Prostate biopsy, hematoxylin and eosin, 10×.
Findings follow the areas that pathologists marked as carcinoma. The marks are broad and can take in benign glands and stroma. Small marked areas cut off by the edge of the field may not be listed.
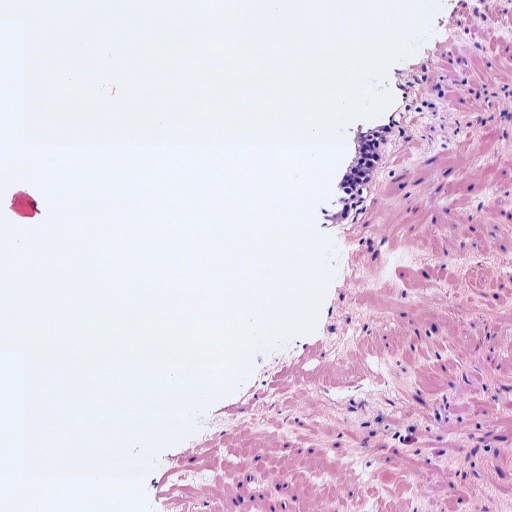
No carcinoma. Benign prostate.